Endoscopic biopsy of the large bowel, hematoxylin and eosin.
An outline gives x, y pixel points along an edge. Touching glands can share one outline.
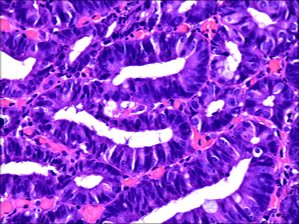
Diagnosis: high-grade dysplasia (intraepithelial neoplasia).
Epithelium:
0,15 33,26 65,26 81,14 114,6 116,0 0,0
216,0 137,0 138,6 124,16 108,16 79,28 61,30 56,44 30,39 17,30 0,31 1,51 18,60 35,59 23,78 0,79 0,97 29,93 57,68 68,74 81,70 100,46 126,36 139,25 175,27 200,22 215,13
15,107 0,107 0,136 10,132 19,123 21,112
0,139 0,164 28,160 52,165 56,169 55,172 49,170 47,175 33,171 21,175 0,174 1,197 56,194 70,202 102,203 109,201 120,189 119,172 105,163 79,160 69,164 65,158 26,140 13,137
88,222 82,218 80,213 75,207 68,205 60,205 55,211 52,212 44,212 40,209 33,209 21,212 18,214 13,214 7,219 0,221 0,223 88,223
206,40 193,32 170,32 105,47 96,77 71,78 38,96 31,106 32,122 49,139 93,158 103,153 128,171 178,161 190,131 183,111 113,118 104,113 103,101 190,97 205,81
277,140 263,124 241,122 189,162 169,168 157,180 145,179 130,187 126,195 106,206 96,223 134,223 157,207 217,182 245,158 250,159 231,194 206,200 163,223 254,223 266,209 275,183 272,159
243,89 226,88 208,83 200,94 188,104 188,115 194,127 201,132 218,130 229,122 240,109 243,101
298,0 225,0 219,9 222,22 211,39 210,74 220,83 239,83 255,72 256,47 276,55 298,42
259,79 247,91 246,111 268,118 280,127 283,124 283,110 291,104 292,91 280,79
298,184 292,186 279,207 279,211 286,223 298,223
291,51 286,58 287,63 286,65 286,78 291,85 298,88 298,47
298,116 292,125 288,136 288,140 286,142 286,149 288,151 289,158 294,168 298,170